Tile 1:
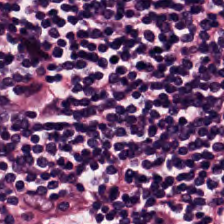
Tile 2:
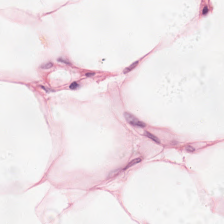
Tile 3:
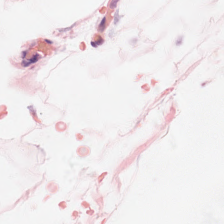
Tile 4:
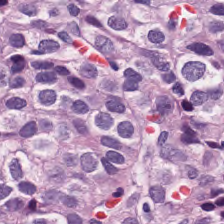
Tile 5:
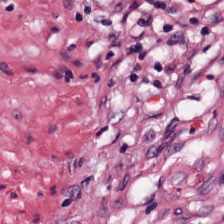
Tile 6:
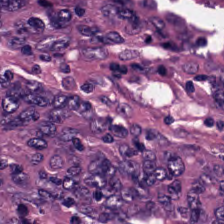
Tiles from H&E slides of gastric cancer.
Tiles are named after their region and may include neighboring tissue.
Tile 1: lymphocyte aggregate.
Tile 2: adipose tissue.
Tile 3: adipose tissue.
Tile 4: tumor epithelium.
Tile 5: stroma.
Tile 6: tumor epithelium.